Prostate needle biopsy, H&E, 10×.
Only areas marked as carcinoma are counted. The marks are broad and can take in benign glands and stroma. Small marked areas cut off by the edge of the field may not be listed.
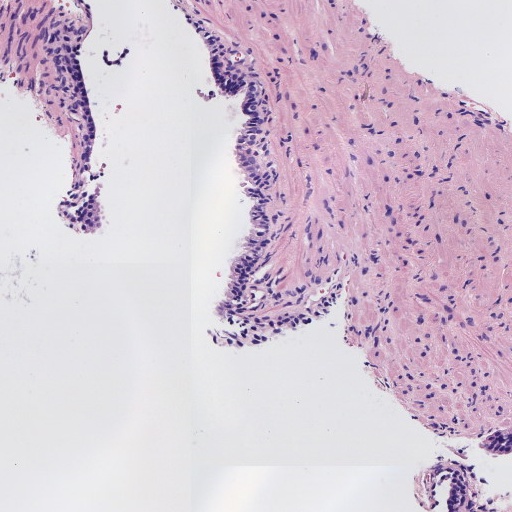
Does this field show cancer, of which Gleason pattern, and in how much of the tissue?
Benign prostatic tissue; no carcinoma.